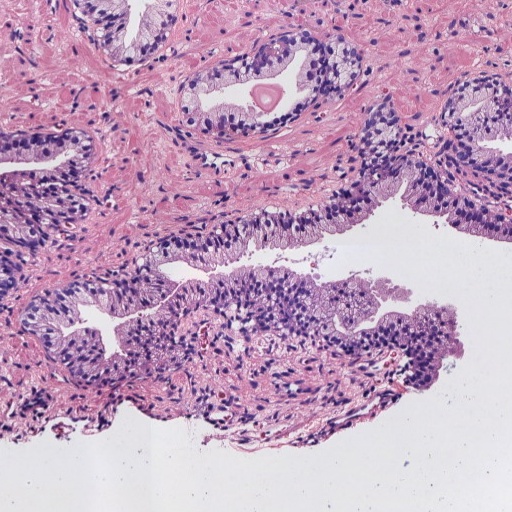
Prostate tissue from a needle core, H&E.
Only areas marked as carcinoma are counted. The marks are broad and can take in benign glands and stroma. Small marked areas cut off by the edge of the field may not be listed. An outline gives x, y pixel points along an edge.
No carcinoma. Benign prostate.